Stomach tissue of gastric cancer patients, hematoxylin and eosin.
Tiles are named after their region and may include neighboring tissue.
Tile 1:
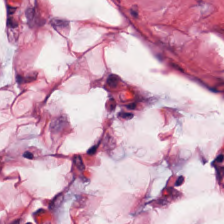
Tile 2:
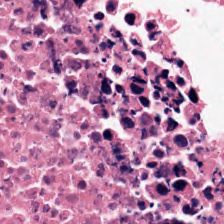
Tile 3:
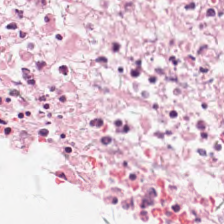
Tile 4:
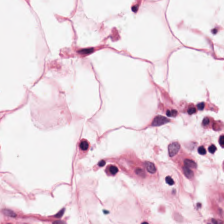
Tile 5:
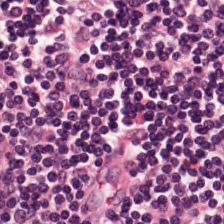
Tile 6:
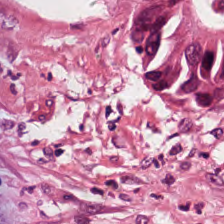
Tile 1: mucus.
Tile 2: debris.
Tile 3: debris.
Tile 4: adipose tissue.
Tile 5: lymphocyte aggregate.
Tile 6: stroma.